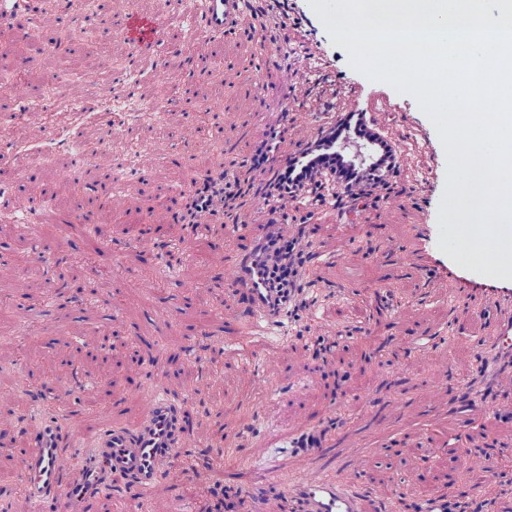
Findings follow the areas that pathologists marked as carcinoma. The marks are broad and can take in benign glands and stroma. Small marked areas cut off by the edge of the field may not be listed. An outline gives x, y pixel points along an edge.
Prostate needle biopsy, H&E, 10×.
Benign prostatic tissue; no carcinoma.